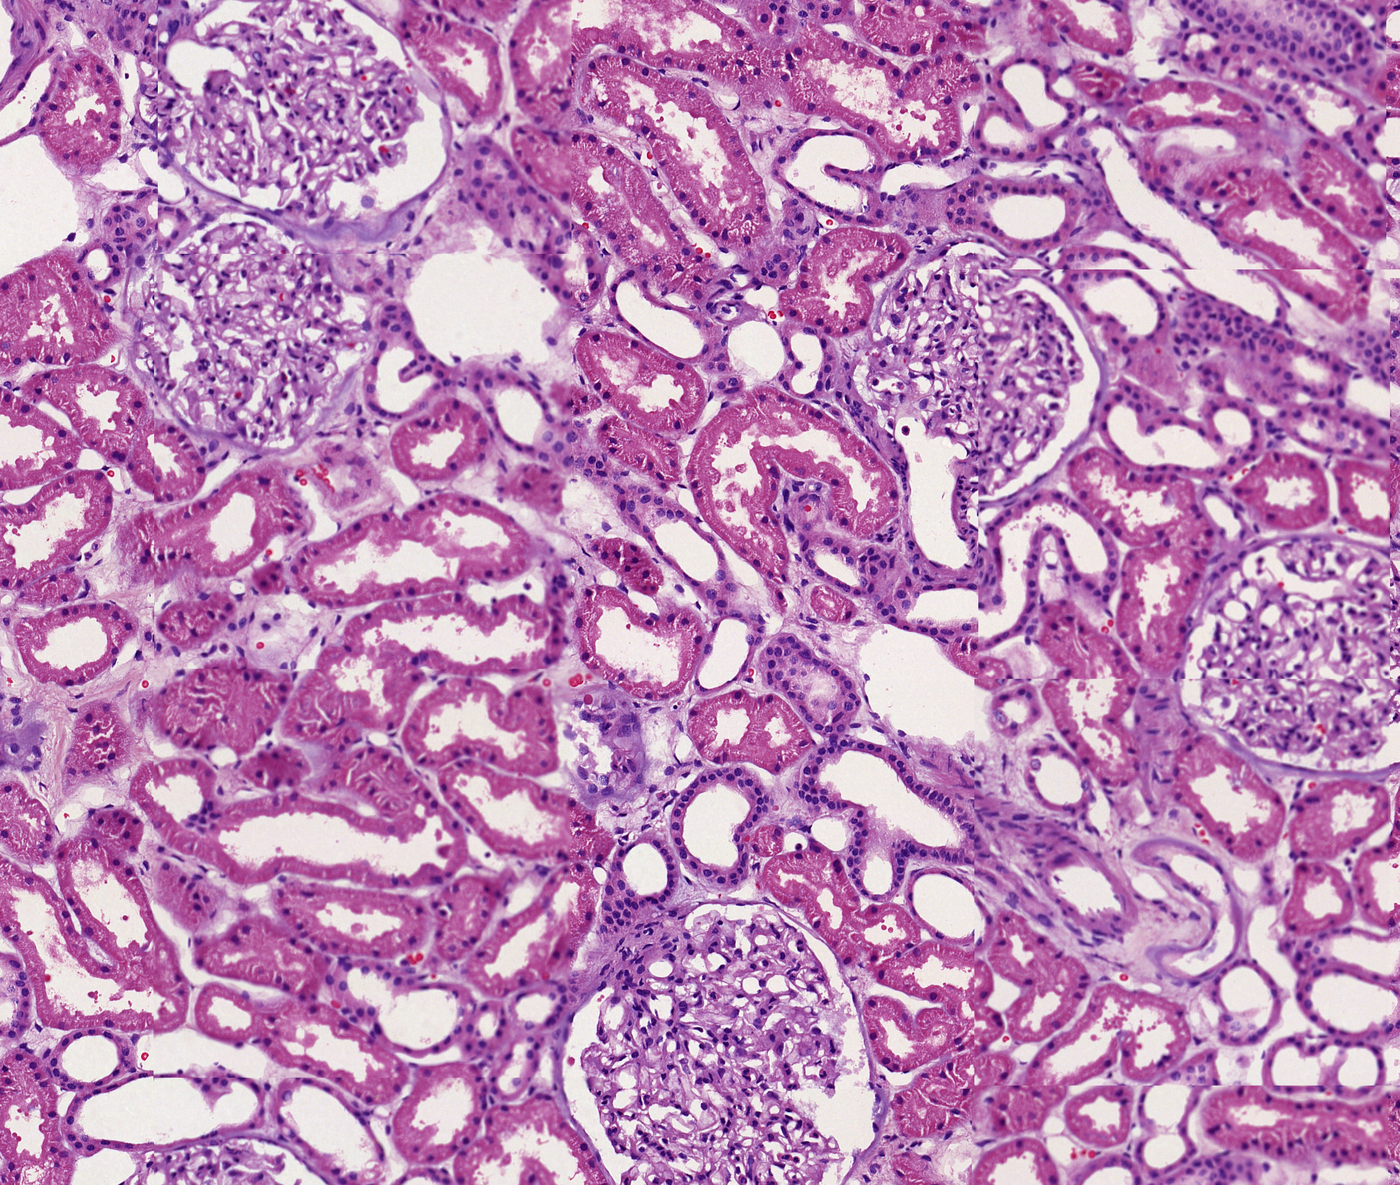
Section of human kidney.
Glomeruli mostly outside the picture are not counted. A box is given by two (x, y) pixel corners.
5 glomeruli, none sclerosed.
Normal:
- (128, 0)-(462, 238) (cut by the edge)
- (128, 231)-(366, 457)
- (554, 892)-(884, 1184) (cut by the edge)
- (855, 239)-(1102, 507)
- (1178, 533)-(1399, 784) (cut by the edge)